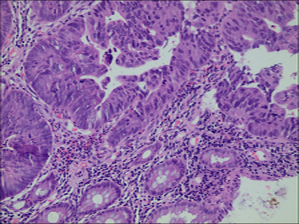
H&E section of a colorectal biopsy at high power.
This is adenocarcinoma.